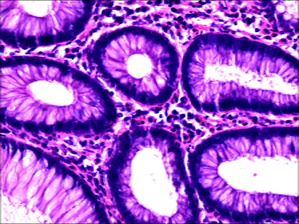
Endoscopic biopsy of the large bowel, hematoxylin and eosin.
Diagnosis: low-grade intraepithelial neoplasia.